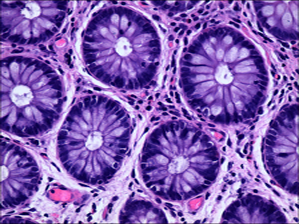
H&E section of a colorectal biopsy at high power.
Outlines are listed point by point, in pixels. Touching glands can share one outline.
Crypts:
(0, 40) (36, 44) (57, 33) (63, 21) (66, 0) (0, 0)
(0, 59) (0, 128) (27, 137) (52, 129) (61, 107) (56, 73) (43, 60) (23, 56)
(0, 140) (0, 209) (23, 203) (37, 189) (40, 177) (29, 154) (13, 143)
(92, 96) (75, 105) (66, 116) (58, 133) (59, 156) (68, 173) (86, 182) (100, 183) (120, 166) (127, 151) (131, 125) (127, 111) (117, 101)
(100, 9) (88, 22) (83, 41) (86, 70) (106, 84) (125, 90) (141, 88) (155, 74) (160, 57) (154, 25) (127, 5)
(119, 216) (120, 223) (166, 223) (164, 213) (146, 201) (131, 201) (123, 206)
(172, 120) (146, 136) (141, 170) (153, 193) (164, 199) (185, 199) (214, 182) (219, 154) (200, 129) (185, 120)
(205, 28) (179, 59) (190, 105) (216, 123) (254, 116) (267, 96) (262, 57) (237, 30)
(221, 223) (286, 223) (275, 203) (251, 194) (234, 200) (225, 209)
(254, 0) (256, 14) (270, 33) (283, 40) (298, 38) (298, 0)
(285, 104) (266, 131) (264, 166) (281, 188) (298, 194) (298, 105)
Findings: bland colorectal crypts without dysplasia.